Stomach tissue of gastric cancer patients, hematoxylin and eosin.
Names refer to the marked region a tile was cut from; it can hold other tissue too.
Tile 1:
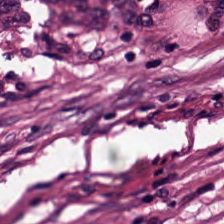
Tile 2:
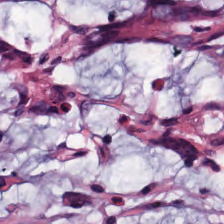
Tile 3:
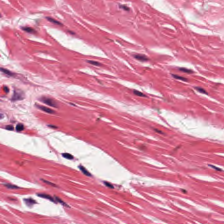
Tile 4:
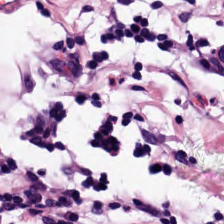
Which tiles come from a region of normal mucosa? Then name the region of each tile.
None of them.
Tile 1: stroma.
Tile 2: mucus.
Tile 3: muscle.
Tile 4: lymphocyte aggregate.